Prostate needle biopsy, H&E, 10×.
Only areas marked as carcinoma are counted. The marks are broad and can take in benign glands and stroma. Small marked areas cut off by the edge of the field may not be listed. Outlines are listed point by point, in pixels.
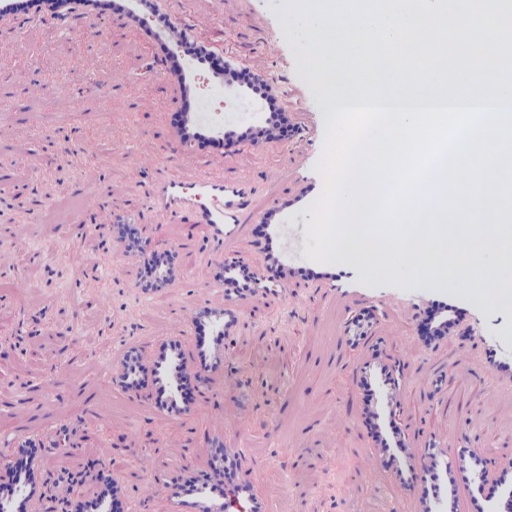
No carcinoma. Benign prostate.